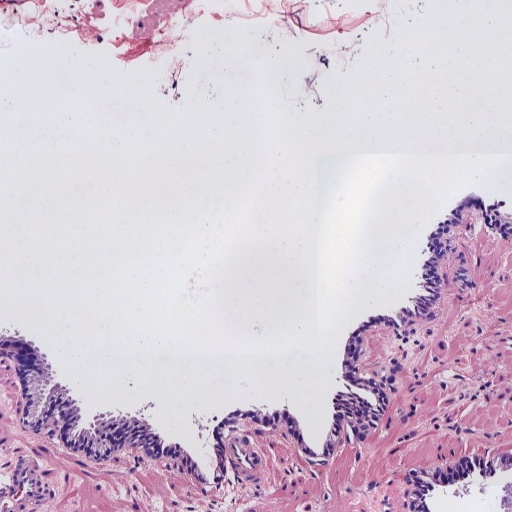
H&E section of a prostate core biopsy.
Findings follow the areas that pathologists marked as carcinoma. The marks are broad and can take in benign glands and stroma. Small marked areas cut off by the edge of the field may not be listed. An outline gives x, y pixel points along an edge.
No carcinoma. Benign prostate.